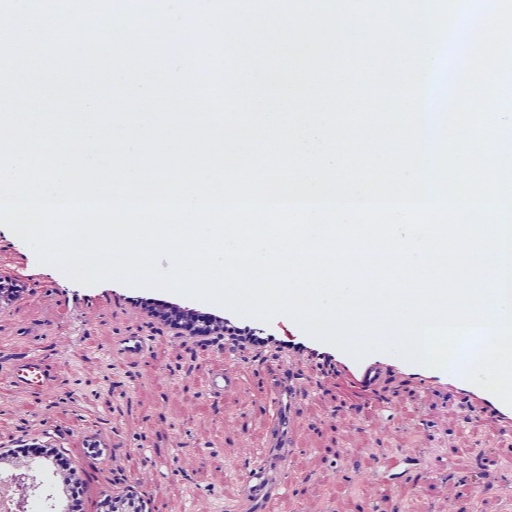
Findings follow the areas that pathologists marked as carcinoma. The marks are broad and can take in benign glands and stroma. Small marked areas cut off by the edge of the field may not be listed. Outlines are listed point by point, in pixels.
Prostate needle biopsy, H&E, 10×.
Benign prostatic tissue; no carcinoma.